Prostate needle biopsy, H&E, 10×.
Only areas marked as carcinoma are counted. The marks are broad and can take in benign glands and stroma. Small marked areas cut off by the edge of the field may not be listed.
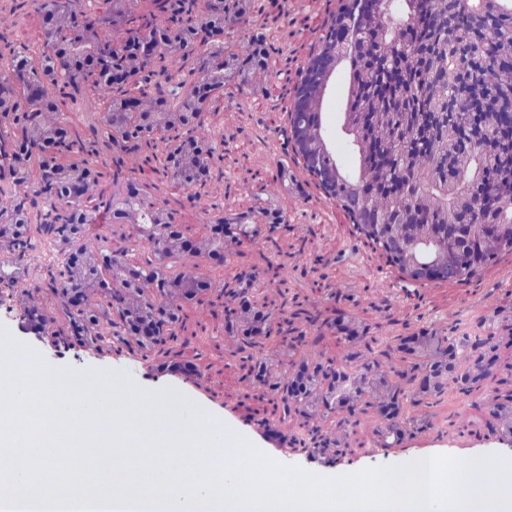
Adenocarcinoma of the prostate, Gleason pattern 5 in about 55% and pattern 4 in about 25% of the tissue.